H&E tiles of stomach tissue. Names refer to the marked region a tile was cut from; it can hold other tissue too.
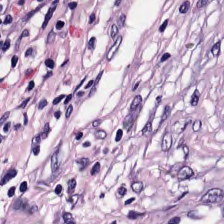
Stroma.
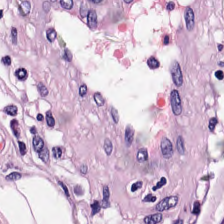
Stroma.
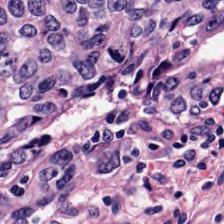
Tumor epithelium.
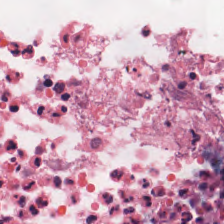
Debris.